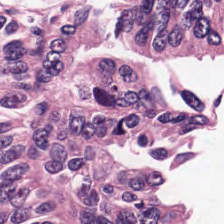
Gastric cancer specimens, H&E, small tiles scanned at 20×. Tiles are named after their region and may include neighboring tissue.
Region of tumor epithelium.